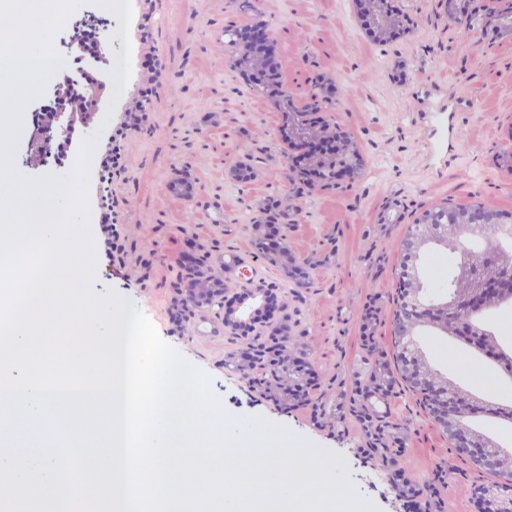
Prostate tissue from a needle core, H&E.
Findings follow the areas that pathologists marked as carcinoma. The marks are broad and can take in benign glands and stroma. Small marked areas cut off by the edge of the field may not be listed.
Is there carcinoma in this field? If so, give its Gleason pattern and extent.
Yes: adenocarcinoma of the prostate, Gleason patterns 4 and 3.
Pattern 4 in about 40% and pattern 3 in under 5% of the tissue.
Cribriform glands are present.